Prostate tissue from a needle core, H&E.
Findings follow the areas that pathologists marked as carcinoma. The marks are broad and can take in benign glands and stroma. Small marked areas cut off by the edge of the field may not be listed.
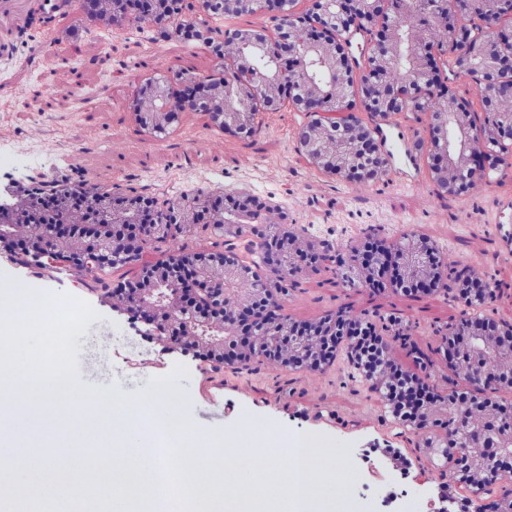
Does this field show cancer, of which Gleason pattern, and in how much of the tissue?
Yes: adenocarcinoma, Gleason pattern 4.
Pattern 4 in about 75% of the tissue.
No cribriform glands.